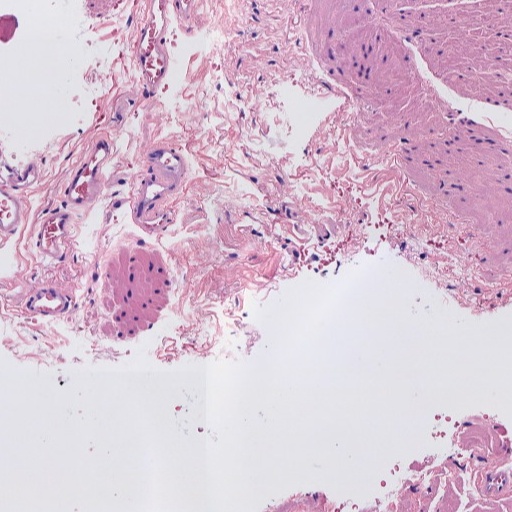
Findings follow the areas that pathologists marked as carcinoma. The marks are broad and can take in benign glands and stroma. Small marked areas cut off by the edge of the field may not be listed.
Prostate tissue from a needle core, H&E.
No carcinoma. Benign prostate.